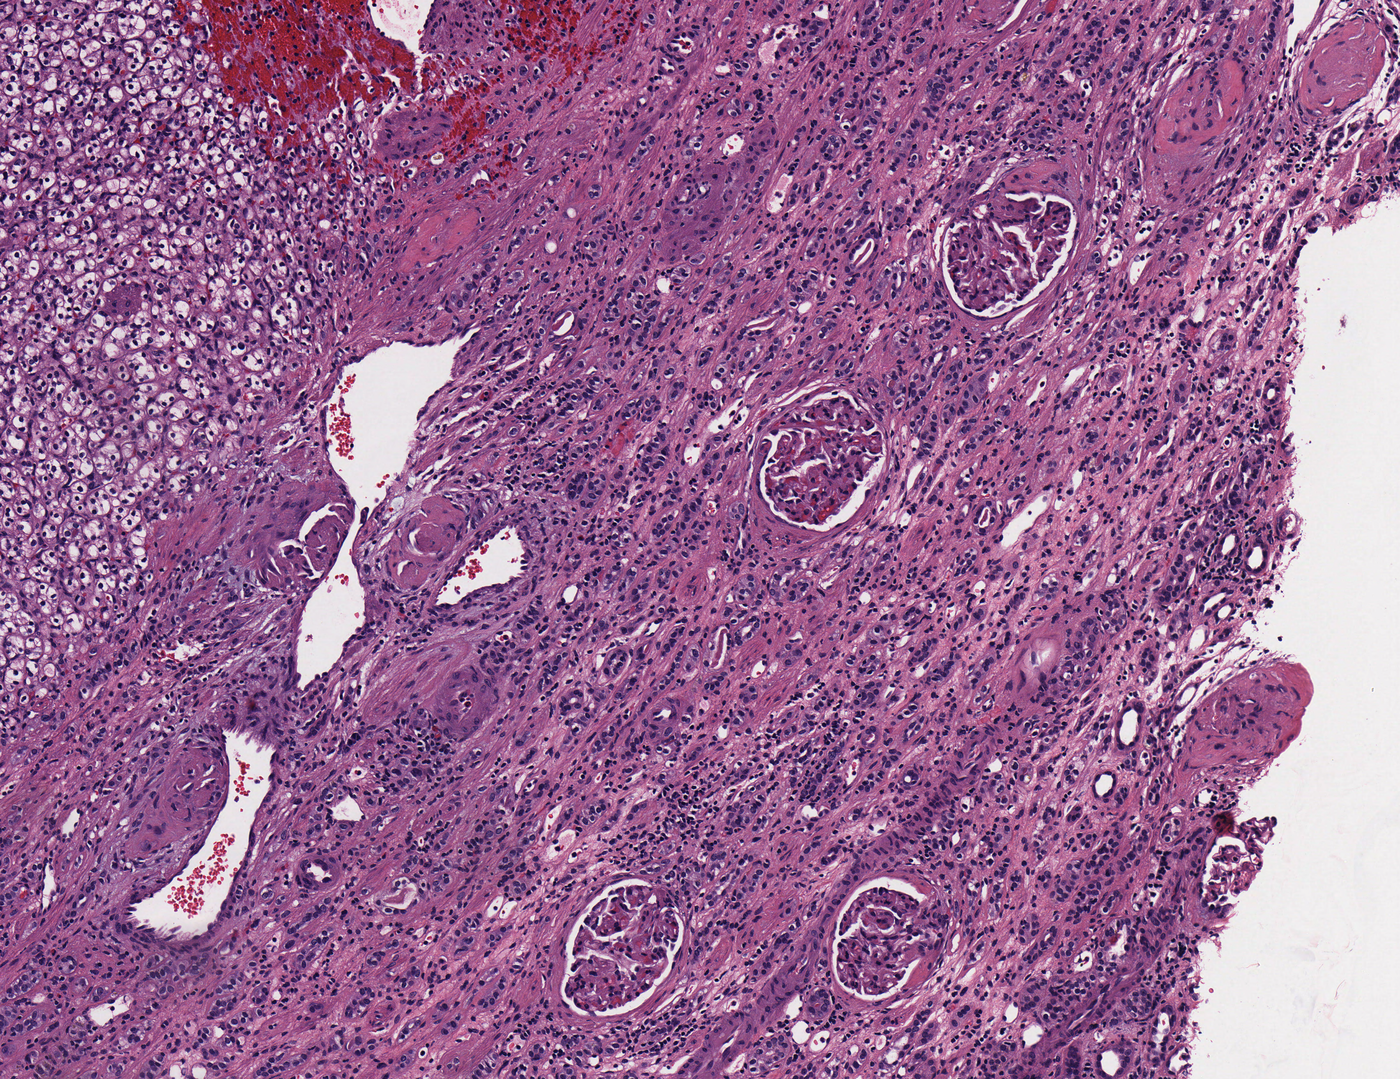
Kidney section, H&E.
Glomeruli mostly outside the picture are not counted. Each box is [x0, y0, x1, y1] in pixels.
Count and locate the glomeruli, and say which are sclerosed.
7 glomeruli: 5 normal and 2 sclerosed.
Normal:
- [549, 872, 690, 1024]
- [751, 377, 889, 540]
- [827, 867, 954, 1012]
- [938, 183, 1086, 326]
- [1195, 831, 1266, 922]
Sclerosed:
- [1155, 58, 1248, 149]
- [1300, 24, 1382, 120]